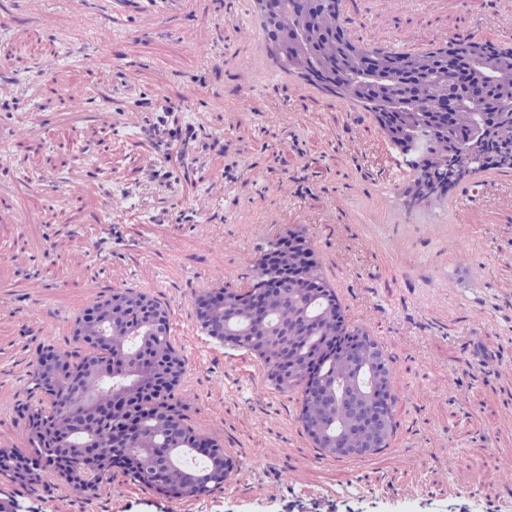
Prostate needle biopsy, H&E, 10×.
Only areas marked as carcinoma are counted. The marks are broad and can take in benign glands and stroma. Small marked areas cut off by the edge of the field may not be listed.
Prostatic adenocarcinoma, Gleason pattern 4 in about 40% of the tissue.
There is a cribriform component.